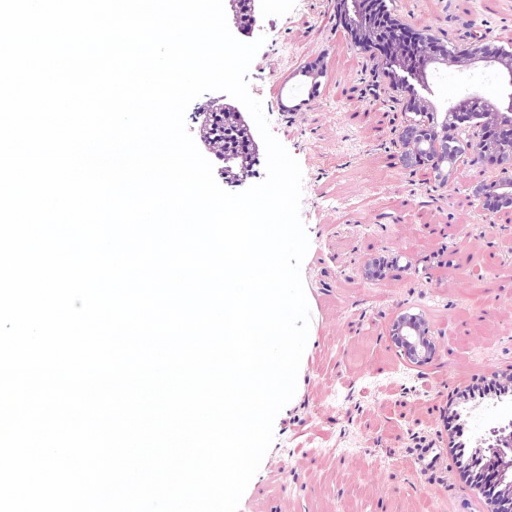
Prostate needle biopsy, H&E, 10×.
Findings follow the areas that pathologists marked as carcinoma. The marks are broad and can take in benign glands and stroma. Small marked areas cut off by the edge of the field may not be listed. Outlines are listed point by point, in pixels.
Diagnosis: adenocarcinoma
Gleason pattern 3: about 10% of the tissue
Pattern 3:
(392, 308) (384, 334) (388, 359) (398, 370) (410, 374) (429, 370) (440, 363) (445, 341) (430, 310) (413, 305)
(398, 128) (390, 156) (392, 173) (402, 180) (415, 180) (424, 173) (437, 195) (459, 200) (484, 215) (511, 216) (511, 129) (483, 123) (437, 136) (415, 119)